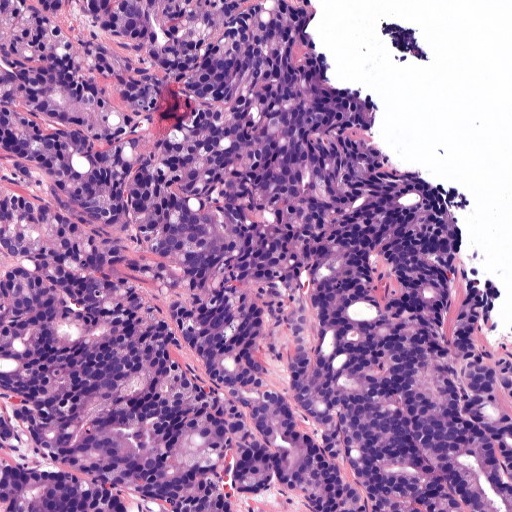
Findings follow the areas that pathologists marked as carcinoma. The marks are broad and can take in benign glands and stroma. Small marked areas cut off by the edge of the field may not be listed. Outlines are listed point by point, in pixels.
H&E section of a prostate core biopsy.
Diagnosis: prostatic adenocarcinoma
Gleason pattern 4: about 40% of the tissue
Cribriform pattern: absent.
Pattern 4:
0,191 0,250 36,260 43,274 0,272 0,393 23,402 11,416 53,464 114,470 169,511 468,511 457,491 471,511 511,511 511,483 489,434 465,416 433,315 406,295 385,311 370,255 341,252 312,280 315,348 303,309 286,311 296,403 335,427 368,500 297,429 284,393 265,387 241,410 183,376 170,352 178,337 115,278 100,244 50,208